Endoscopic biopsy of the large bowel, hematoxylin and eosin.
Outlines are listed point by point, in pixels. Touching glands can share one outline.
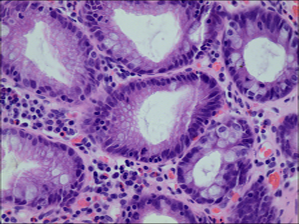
The tissue shows bland colorectal crypts without dysplasia.
Glands:
0,0 0,71 30,91 65,101 96,90 100,62 80,29 43,9 37,0
0,126 0,201 30,206 71,203 83,178 81,159 75,151 18,128
85,3 89,26 102,47 129,69 143,73 177,69 204,56 216,41 224,16 213,0
119,84 90,126 104,151 141,161 180,157 178,182 200,203 218,202 244,183 252,136 235,117 209,124 224,102 213,77 188,71
115,223 195,223 187,206 180,201 163,195 145,193 135,195 123,205
253,7 231,18 223,51 239,90 263,102 282,97 298,85 298,38 276,11
290,114 277,130 277,141 281,144 282,149 291,157 297,158 298,115